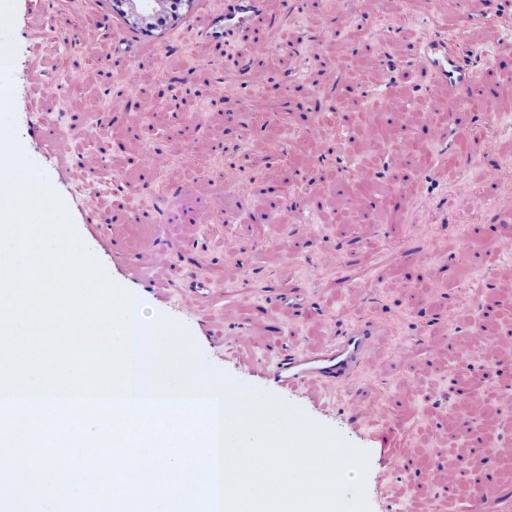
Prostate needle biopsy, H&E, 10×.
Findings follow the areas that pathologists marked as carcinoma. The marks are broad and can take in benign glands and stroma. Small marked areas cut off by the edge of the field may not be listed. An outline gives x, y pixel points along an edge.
Benign prostatic tissue; no carcinoma.